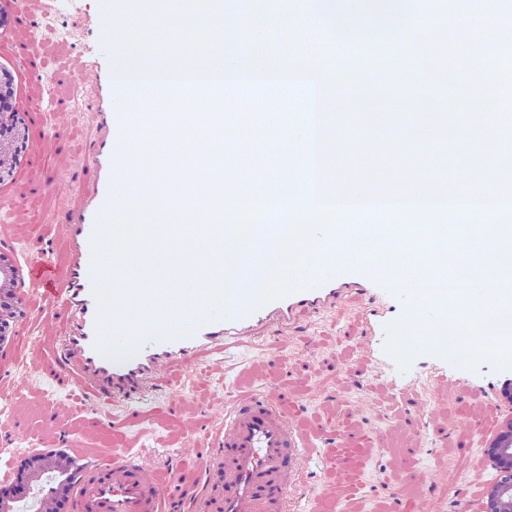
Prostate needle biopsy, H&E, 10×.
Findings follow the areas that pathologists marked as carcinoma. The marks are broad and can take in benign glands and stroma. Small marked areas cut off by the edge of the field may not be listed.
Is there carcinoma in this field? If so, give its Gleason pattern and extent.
Yes: adenocarcinoma of the prostate, Gleason pattern 3.
Pattern 3 in about 15% of the tissue.